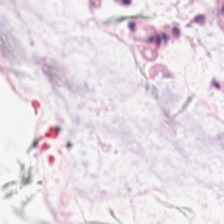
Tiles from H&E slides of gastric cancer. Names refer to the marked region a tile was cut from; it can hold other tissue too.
Mucin.
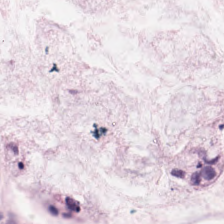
Mucin.
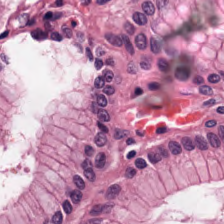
Normal gastric mucosa.
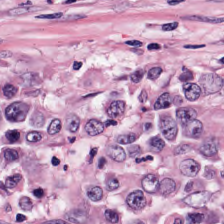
Tumor epithelium.
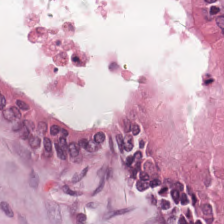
Tumor epithelium.
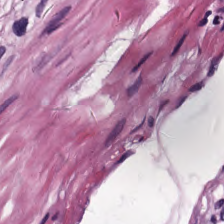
Smooth muscle.
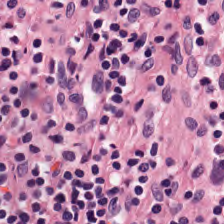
Lymphocyte aggregate.
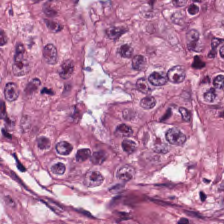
Tumor epithelium.